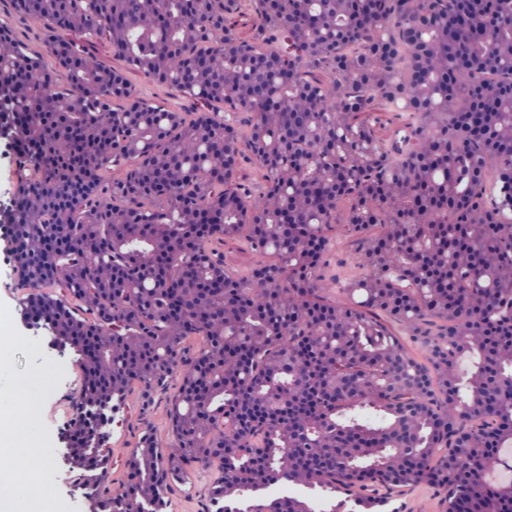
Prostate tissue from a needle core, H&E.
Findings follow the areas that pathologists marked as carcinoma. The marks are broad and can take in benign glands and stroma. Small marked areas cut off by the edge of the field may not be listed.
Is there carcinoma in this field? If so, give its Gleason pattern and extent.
Yes: adenocarcinoma of the prostate, Gleason pattern 4.
Pattern 4 in nearly all of the tissue.